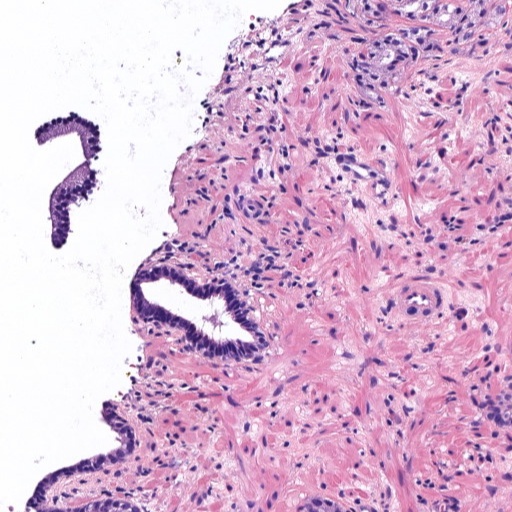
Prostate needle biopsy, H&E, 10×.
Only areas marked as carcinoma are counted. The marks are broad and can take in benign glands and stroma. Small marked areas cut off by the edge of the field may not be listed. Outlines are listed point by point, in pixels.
Diagnosis: adenocarcinoma
Gleason pattern 4: about 5% of the tissue
Pattern 4:
(325, 0) (357, 45) (350, 88) (376, 114) (390, 110) (400, 78) (420, 57) (443, 52) (474, 58) (473, 44) (481, 36) (499, 34) (511, 41) (511, 0)